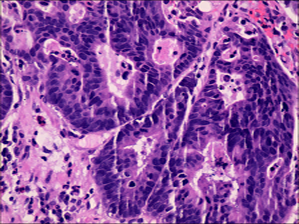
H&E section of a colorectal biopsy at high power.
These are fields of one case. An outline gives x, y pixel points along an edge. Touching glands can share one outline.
Tumor in the picture above:
0,0 0,44 72,129 120,129 90,164 124,223 285,223 293,84 255,24 232,16 204,65 217,0
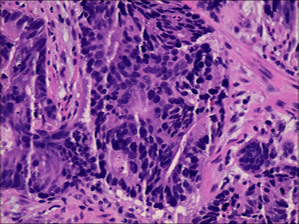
Tumor in the picture above:
0,0 0,187 49,197 101,180 170,211 200,186 224,125 228,73 211,58 211,28 190,7 82,0 91,112 70,126 46,93 43,20 21,0
298,120 274,114 260,136 232,146 210,192 196,204 193,223 298,223
This is colorectal adenocarcinoma.